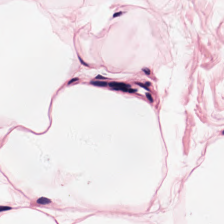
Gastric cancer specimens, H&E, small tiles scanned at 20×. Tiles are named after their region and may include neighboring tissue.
Tissue type: adipose tissue.
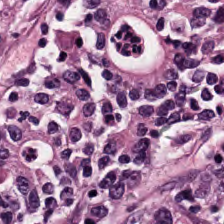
Tissue type: tumor epithelium.
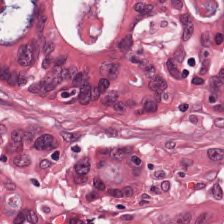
Tissue type: tumor epithelium.
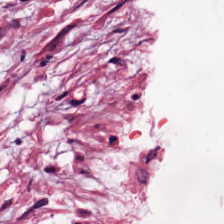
Tissue type: stroma.
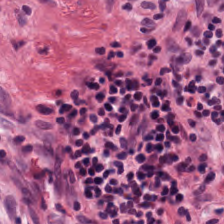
Tissue type: lymphocyte aggregate.
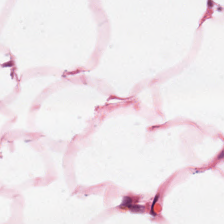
Tissue type: adipose tissue.